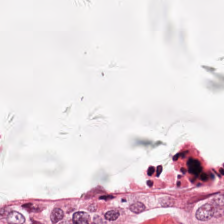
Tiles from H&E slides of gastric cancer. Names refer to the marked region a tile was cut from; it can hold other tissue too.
Region of mucus.